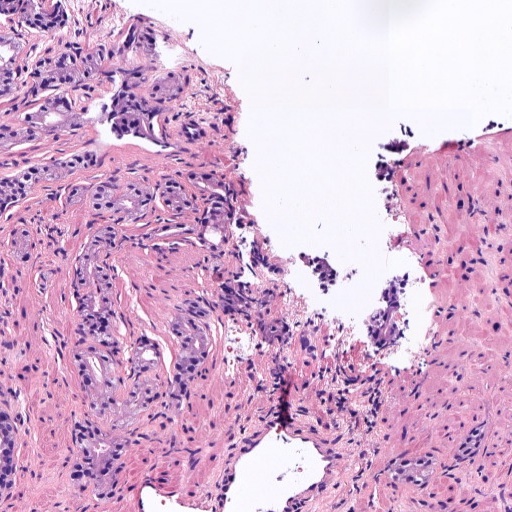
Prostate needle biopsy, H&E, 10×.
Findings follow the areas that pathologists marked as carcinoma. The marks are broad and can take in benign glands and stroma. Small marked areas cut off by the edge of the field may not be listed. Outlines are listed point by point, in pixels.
Adenocarcinoma, Gleason pattern 4 in about 10% of the tissue.
Pattern 4:
(110, 222) (96, 226) (85, 235) (73, 255) (67, 277) (71, 308) (78, 323) (72, 329) (72, 335) (81, 344) (72, 353) (70, 369) (80, 395) (91, 412) (73, 422) (62, 435) (62, 447) (72, 465) (66, 492) (68, 496) (82, 496) (90, 487) (89, 505) (95, 509) (119, 509) (122, 506) (118, 488) (124, 478) (124, 468) (118, 464) (127, 452) (125, 435) (142, 415) (158, 407) (169, 415) (180, 415) (186, 383) (197, 374) (212, 349) (212, 335) (207, 326) (213, 316) (212, 310) (190, 293) (177, 294) (166, 309) (171, 317) (170, 337) (179, 345) (180, 351) (165, 396) (149, 377) (159, 368) (158, 350) (149, 338) (140, 337) (131, 342) (127, 384) (121, 383) (122, 328) (114, 315) (114, 307) (106, 298) (111, 290) (110, 276) (97, 261) (99, 251) (109, 253) (119, 246) (118, 228)